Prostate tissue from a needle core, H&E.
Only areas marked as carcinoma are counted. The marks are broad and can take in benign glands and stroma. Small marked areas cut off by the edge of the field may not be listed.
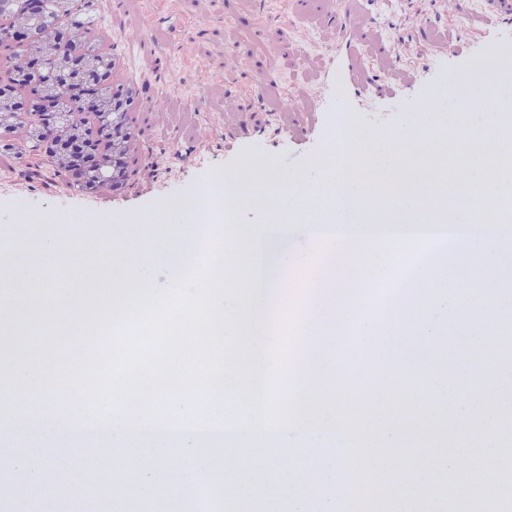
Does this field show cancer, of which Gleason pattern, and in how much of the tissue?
Yes: prostatic adenocarcinoma, Gleason pattern 4.
Pattern 4 in about 40% of the tissue.
No cribriform glands.